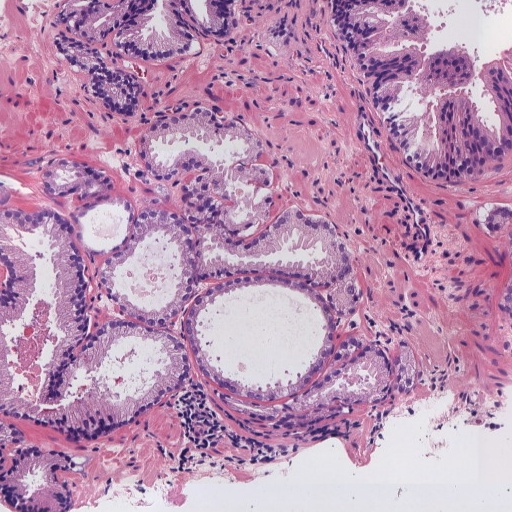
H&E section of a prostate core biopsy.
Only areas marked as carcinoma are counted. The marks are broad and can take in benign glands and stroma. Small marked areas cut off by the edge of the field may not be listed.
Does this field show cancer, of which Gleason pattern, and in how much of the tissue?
Yes: prostatic adenocarcinoma, Gleason pattern 3.
Pattern 3 in about 50% of the tissue.